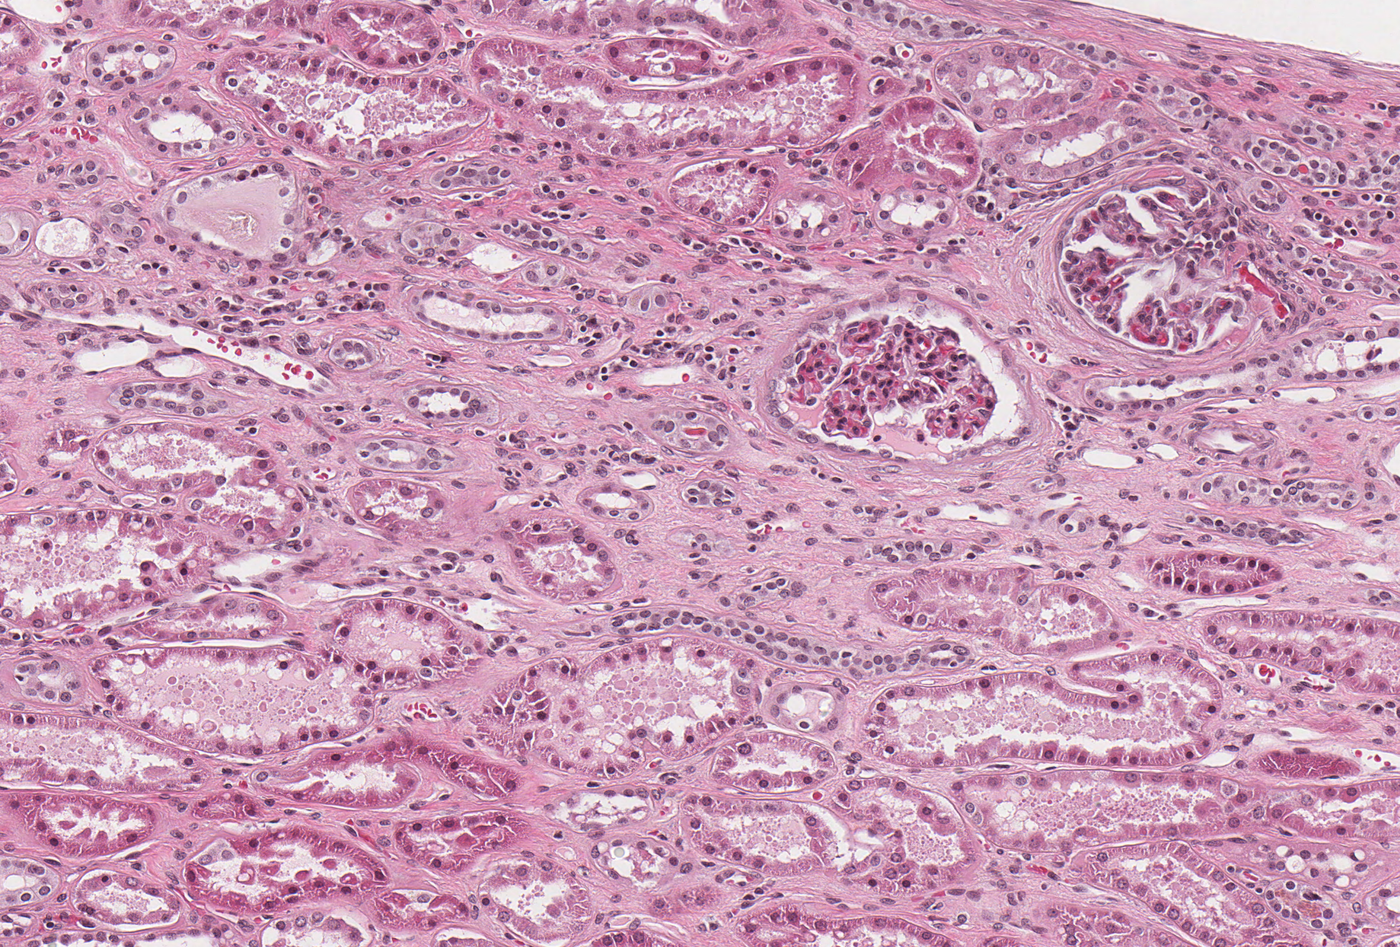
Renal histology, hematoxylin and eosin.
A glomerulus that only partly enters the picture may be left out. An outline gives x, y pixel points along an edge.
2 glomeruli, none sclerotic.
Non-sclerosed:
- 774,369 771,420 812,450 859,461 960,466 1010,458 1042,413 1019,349 997,322 954,298 846,306 802,326
- 1055,210 1036,253 1041,294 1081,341 1183,359 1233,350 1269,313 1271,255 1254,215 1214,182 1140,172 1096,183